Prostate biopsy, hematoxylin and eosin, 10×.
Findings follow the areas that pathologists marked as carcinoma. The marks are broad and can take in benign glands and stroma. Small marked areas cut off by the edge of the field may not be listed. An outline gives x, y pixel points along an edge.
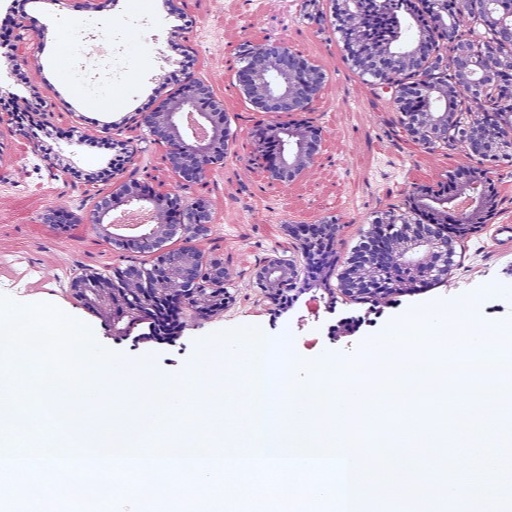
Prostatic adenocarcinoma, Gleason pattern 3 in about 75% of the tissue.
Pattern 3:
511,0 323,0 320,35 226,40 122,182 35,206 60,295 165,352 237,318 485,278 511,212